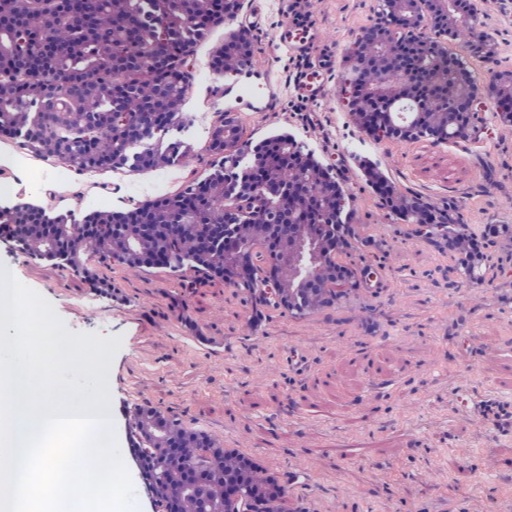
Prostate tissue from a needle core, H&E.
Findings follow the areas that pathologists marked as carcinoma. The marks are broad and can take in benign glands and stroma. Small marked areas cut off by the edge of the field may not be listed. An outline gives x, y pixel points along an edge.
Adenocarcinoma, Gleason pattern 4 in about 50% of the tissue.
Cribriform glands are present.
Pattern 4:
(0, 0) (0, 147) (108, 176) (171, 167) (207, 151) (221, 156) (213, 175) (147, 209) (108, 205) (70, 218) (0, 206) (4, 252) (62, 266) (80, 286) (131, 307) (131, 300) (93, 269) (96, 254) (178, 272) (182, 286) (171, 297) (173, 312) (202, 340) (210, 335) (189, 300) (197, 288) (230, 282) (244, 293) (246, 333) (255, 339) (266, 325) (251, 269) (256, 249) (271, 267) (279, 307) (306, 322) (360, 288) (355, 275) (331, 261) (332, 249) (346, 239) (338, 171) (352, 167) (384, 209) (447, 256) (462, 278) (485, 281) (488, 267) (480, 253) (498, 247) (500, 274) (511, 279) (510, 224) (489, 220) (471, 235) (453, 200) (403, 187) (373, 163) (376, 144) (448, 141) (478, 150) (488, 143) (469, 54) (511, 142) (511, 61) (484, 29) (481, 0) (373, 0) (334, 89) (345, 128) (338, 151) (296, 116) (283, 118) (265, 142) (255, 143) (235, 109) (217, 105) (218, 75) (245, 72) (253, 61) (253, 34) (233, 22) (250, 0); excluding (224, 33) (225, 35) (218, 42) (208, 65) (211, 139) (200, 149) (191, 151) (173, 141) (172, 128) (189, 97) (196, 70) (202, 63) (209, 47)
(127, 405) (131, 440) (153, 511) (312, 511) (291, 502) (271, 473) (229, 442) (212, 422) (167, 417) (146, 401)